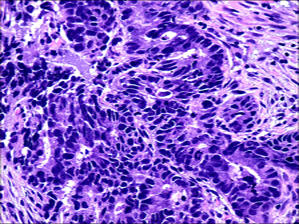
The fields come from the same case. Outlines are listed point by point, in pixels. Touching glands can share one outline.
H&E section of a colorectal biopsy at high power.
Tumor epithelium in the picture above:
(0, 0) (1, 25) (46, 18) (46, 49) (97, 63) (92, 80) (38, 54) (27, 64) (14, 34) (0, 33) (0, 148) (43, 191) (47, 223) (216, 223) (201, 207) (206, 187) (244, 221) (271, 223) (298, 199) (298, 130) (227, 134) (254, 126) (256, 105) (223, 82) (218, 46) (178, 20) (207, 18) (202, 0)
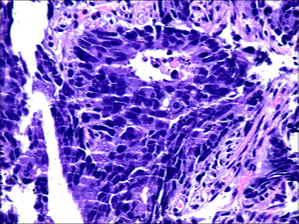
Tumor epithelium in the picture above:
(0, 0) (0, 191) (7, 193) (14, 184) (24, 188) (34, 182) (37, 196) (34, 206) (39, 213) (34, 223) (52, 223) (46, 214) (47, 154) (39, 111) (32, 115) (32, 122) (25, 130) (30, 145) (24, 153) (20, 142) (13, 137) (19, 129) (16, 121) (22, 113) (27, 113) (24, 107) (26, 97) (21, 88) (29, 74) (23, 59) (17, 57) (11, 48) (9, 28) (12, 22) (12, 0) (6, 4)
(267, 53) (245, 47) (229, 57) (195, 30) (93, 30) (73, 49) (84, 62) (64, 79) (38, 46) (35, 78) (54, 89) (59, 158) (84, 223) (201, 220) (171, 218) (168, 200) (228, 126) (244, 123) (247, 133) (262, 92) (244, 78) (270, 63)
(157, 0) (159, 13) (165, 25) (174, 17) (187, 26) (191, 26) (188, 5) (192, 0)
(281, 137) (273, 136) (271, 139) (274, 151) (267, 158) (271, 162) (272, 170) (264, 177) (256, 179) (244, 190) (246, 197) (271, 189) (282, 178) (298, 181) (298, 152) (290, 153)
(250, 0) (254, 20) (261, 24) (266, 19) (271, 28) (282, 37) (283, 43) (298, 42) (298, 0)
(298, 106) (295, 112) (282, 122) (282, 128) (287, 129) (287, 135) (291, 132) (298, 131)
Impression: adenocarcinoma.